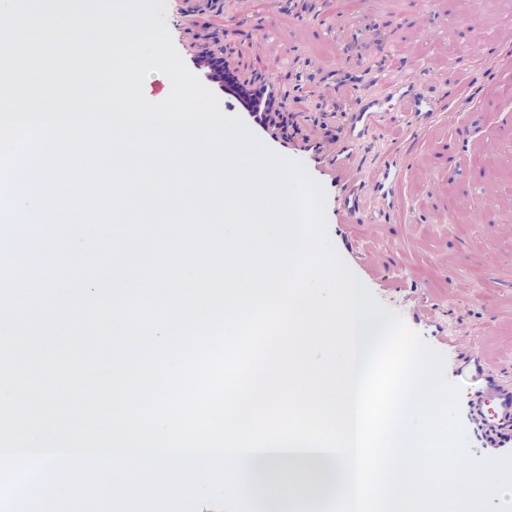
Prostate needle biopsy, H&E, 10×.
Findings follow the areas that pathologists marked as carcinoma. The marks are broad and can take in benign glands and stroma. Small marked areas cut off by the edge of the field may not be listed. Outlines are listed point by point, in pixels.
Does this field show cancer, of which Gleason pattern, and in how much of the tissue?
Benign prostatic tissue; no carcinoma.